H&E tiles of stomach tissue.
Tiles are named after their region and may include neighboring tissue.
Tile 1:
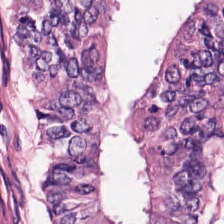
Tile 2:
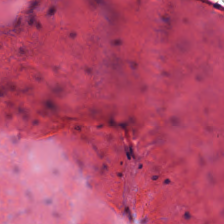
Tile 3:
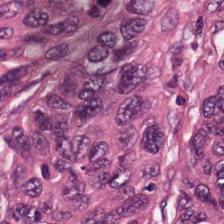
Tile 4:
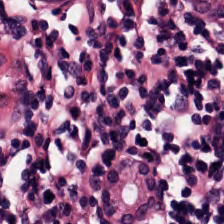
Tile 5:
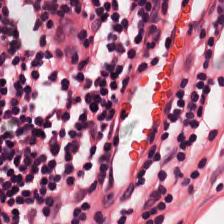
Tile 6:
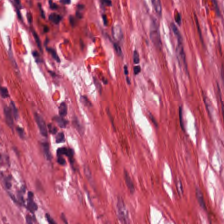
Tile 1: tumor epithelium.
Tile 2: muscle.
Tile 3: tumor epithelium.
Tile 4: lymphocyte aggregate.
Tile 5: lymphocyte aggregate.
Tile 6: muscle.